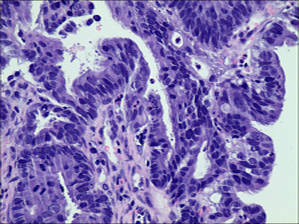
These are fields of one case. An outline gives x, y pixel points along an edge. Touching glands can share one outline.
H&E section of a colorectal biopsy at high power.
Tumor in the picture above:
0,0 0,65 12,57 28,61 30,72 45,87 41,101 30,104 18,129 24,149 18,157 11,223 110,223 109,203 100,190 93,189 93,176 80,150 86,126 83,118 94,117 101,104 131,87 143,86 145,61 131,40 105,38 96,49 101,58 73,81 68,94 57,64 63,57 61,42 48,32 68,15 91,13 92,3 45,0 33,22 30,0
105,0 113,17 147,41 167,86 173,148 164,142 158,95 148,96 143,114 152,154 149,179 180,206 176,223 204,222 193,197 213,180 222,187 215,223 264,223 262,209 247,206 236,193 257,192 267,183 274,158 271,140 251,121 264,124 279,115 283,73 274,47 298,42 298,0 263,32 260,84 249,87 226,79 218,92 196,79 189,57 179,50 177,29 183,26 198,41 219,47 246,27 250,12 263,8 265,0
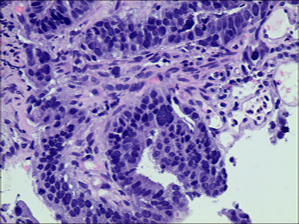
Tumor in the picture above:
24,44 27,55 24,70 28,78 36,86 42,87 49,81 48,66 46,64 48,54 35,46
25,28 43,32 55,28 59,23 67,24 71,18 87,10 95,0 29,0 31,9
193,108 152,91 113,123 107,149 122,194 136,193 146,203 133,216 97,207 72,189 59,153 64,132 35,147 32,176 62,223 172,223 187,203 186,191 217,195 226,187 223,162; excluding 146,146 150,146 153,149 152,156 155,163 159,164 164,170 174,174 178,178 178,185 170,184 166,188 163,188 160,184 153,182 147,177 135,171 142,150
278,0 184,0 161,21 149,17 134,24 116,16 107,17 86,32 86,41 96,54 109,51 114,56 165,39 178,41 187,37 202,45 223,45 246,25 267,15
Diagnosis: colorectal adenocarcinoma.